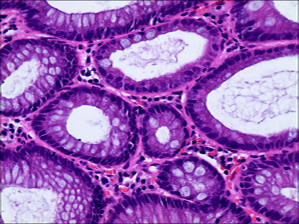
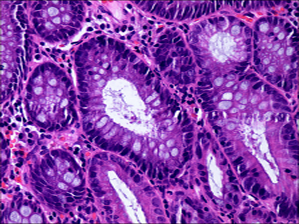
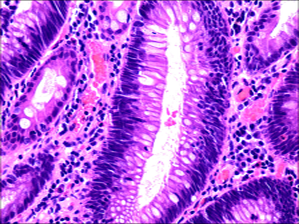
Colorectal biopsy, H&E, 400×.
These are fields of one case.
Diagnosis: low-grade intraepithelial neoplasia.